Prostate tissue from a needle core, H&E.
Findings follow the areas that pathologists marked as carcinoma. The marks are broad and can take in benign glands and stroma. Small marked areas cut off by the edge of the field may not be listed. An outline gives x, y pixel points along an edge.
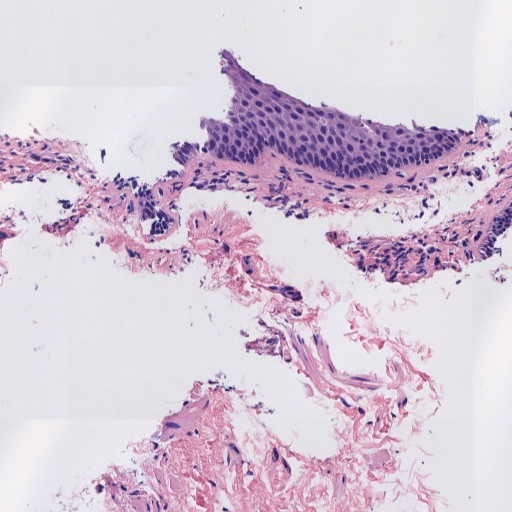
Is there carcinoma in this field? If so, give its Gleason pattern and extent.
No carcinoma. Benign prostate.